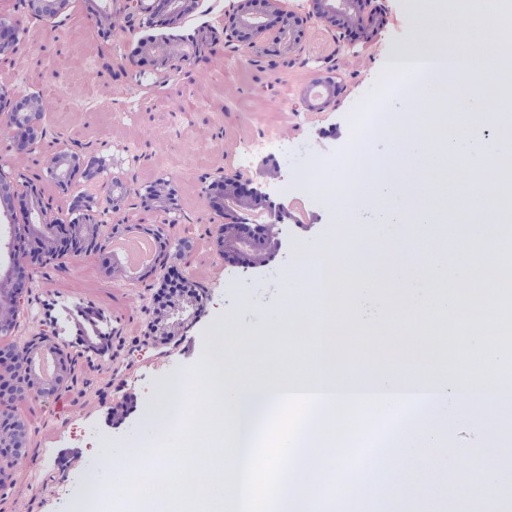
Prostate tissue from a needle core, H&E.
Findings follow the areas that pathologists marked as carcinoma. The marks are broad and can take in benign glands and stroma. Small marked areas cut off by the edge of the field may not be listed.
Diagnosis: prostatic adenocarcinoma
Gleason pattern 3: nearly all of the tissue